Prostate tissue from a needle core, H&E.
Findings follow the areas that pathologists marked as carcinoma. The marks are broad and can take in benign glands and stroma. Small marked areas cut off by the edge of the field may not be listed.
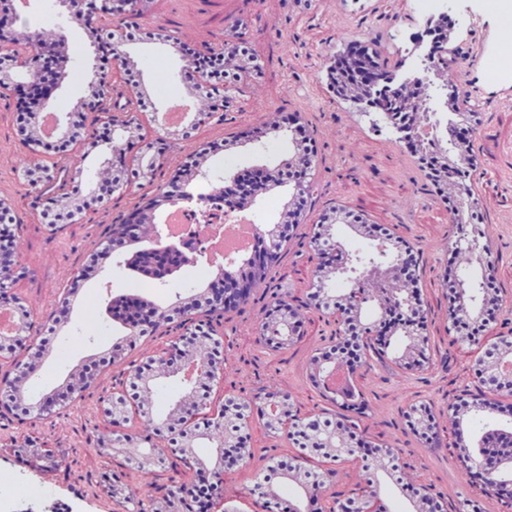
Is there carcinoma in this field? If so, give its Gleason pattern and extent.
Yes: adenocarcinoma, Gleason patterns 3 and 4.
Pattern 3 in about 80% and pattern 4 in under 5% of the tissue.